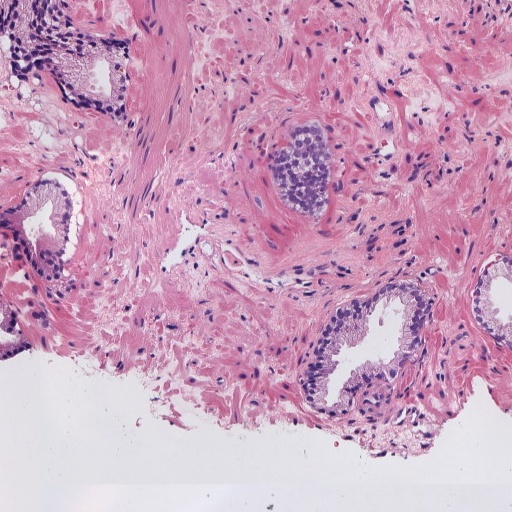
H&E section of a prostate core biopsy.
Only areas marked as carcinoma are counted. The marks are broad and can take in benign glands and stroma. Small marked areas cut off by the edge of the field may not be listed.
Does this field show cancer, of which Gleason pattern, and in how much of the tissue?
Yes: adenocarcinoma, Gleason pattern 3.
Pattern 3 in under 5% of the tissue.